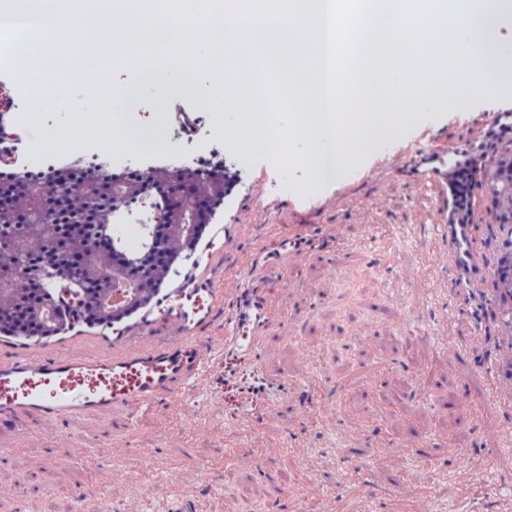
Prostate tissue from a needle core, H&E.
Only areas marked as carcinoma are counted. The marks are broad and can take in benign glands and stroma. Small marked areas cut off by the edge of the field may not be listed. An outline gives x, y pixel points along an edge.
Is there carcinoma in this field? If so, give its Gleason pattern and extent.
Yes: prostatic adenocarcinoma, Gleason pattern 4.
Pattern 4 in about 25% of the tissue.
Cribriform glands are present.
Pattern 4:
234,171 187,165 0,172 0,337 28,343 67,331 93,334 134,316 185,254 195,253 239,182
509,111 487,125 472,142 424,149 403,159 399,167 401,177 407,181 437,182 449,189 450,207 445,213 445,224 456,252 463,307 487,352 491,352 493,340 497,340 495,380 511,397